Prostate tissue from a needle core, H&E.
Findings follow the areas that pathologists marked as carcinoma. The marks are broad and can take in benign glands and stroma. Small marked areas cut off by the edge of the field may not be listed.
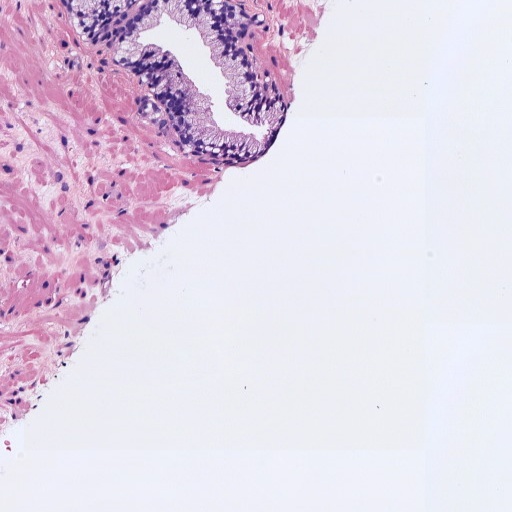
No carcinoma. Benign prostate.